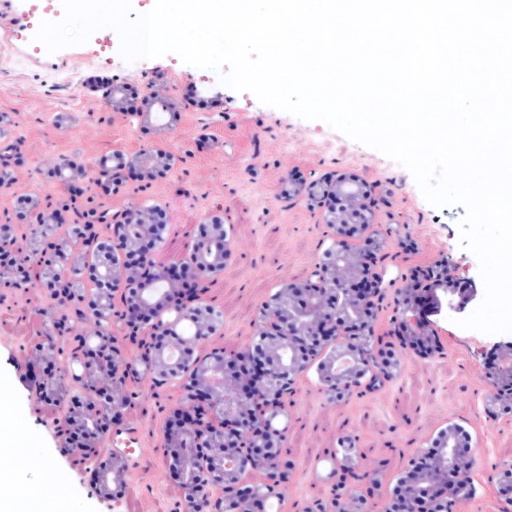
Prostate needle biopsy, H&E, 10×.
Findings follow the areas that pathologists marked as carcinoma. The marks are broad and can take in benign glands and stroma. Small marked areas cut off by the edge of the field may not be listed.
Adenocarcinoma, Gleason pattern 4 in about 70% of the tissue.